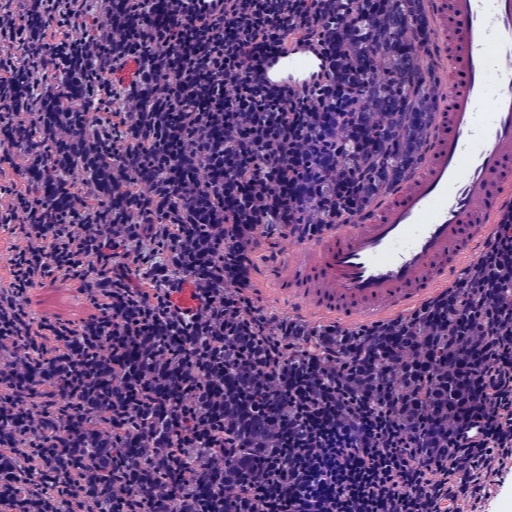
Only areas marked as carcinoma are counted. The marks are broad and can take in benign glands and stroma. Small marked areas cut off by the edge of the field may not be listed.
Prostate tissue from a needle core, H&E.
Prostatic adenocarcinoma, Gleason pattern 5 in about 75% of the tissue.